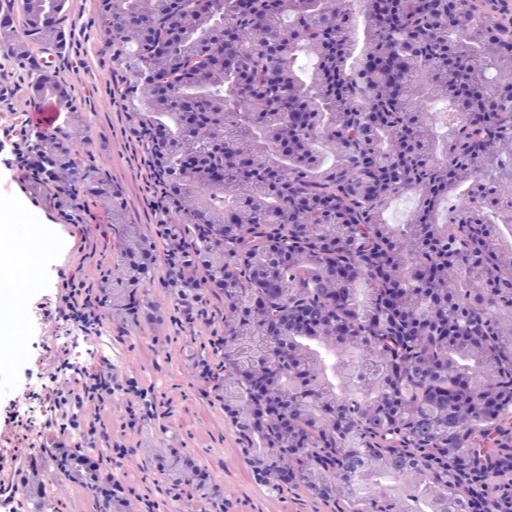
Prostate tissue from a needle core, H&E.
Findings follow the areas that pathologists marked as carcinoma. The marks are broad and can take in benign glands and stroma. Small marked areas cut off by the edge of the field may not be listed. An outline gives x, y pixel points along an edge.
Diagnosis: adenocarcinoma of the prostate
Gleason pattern 4: nearly all of the tissue
Cribriform pattern: absent.
Pattern 4:
(0, 0) (0, 155) (83, 234) (0, 511) (511, 511) (511, 0)